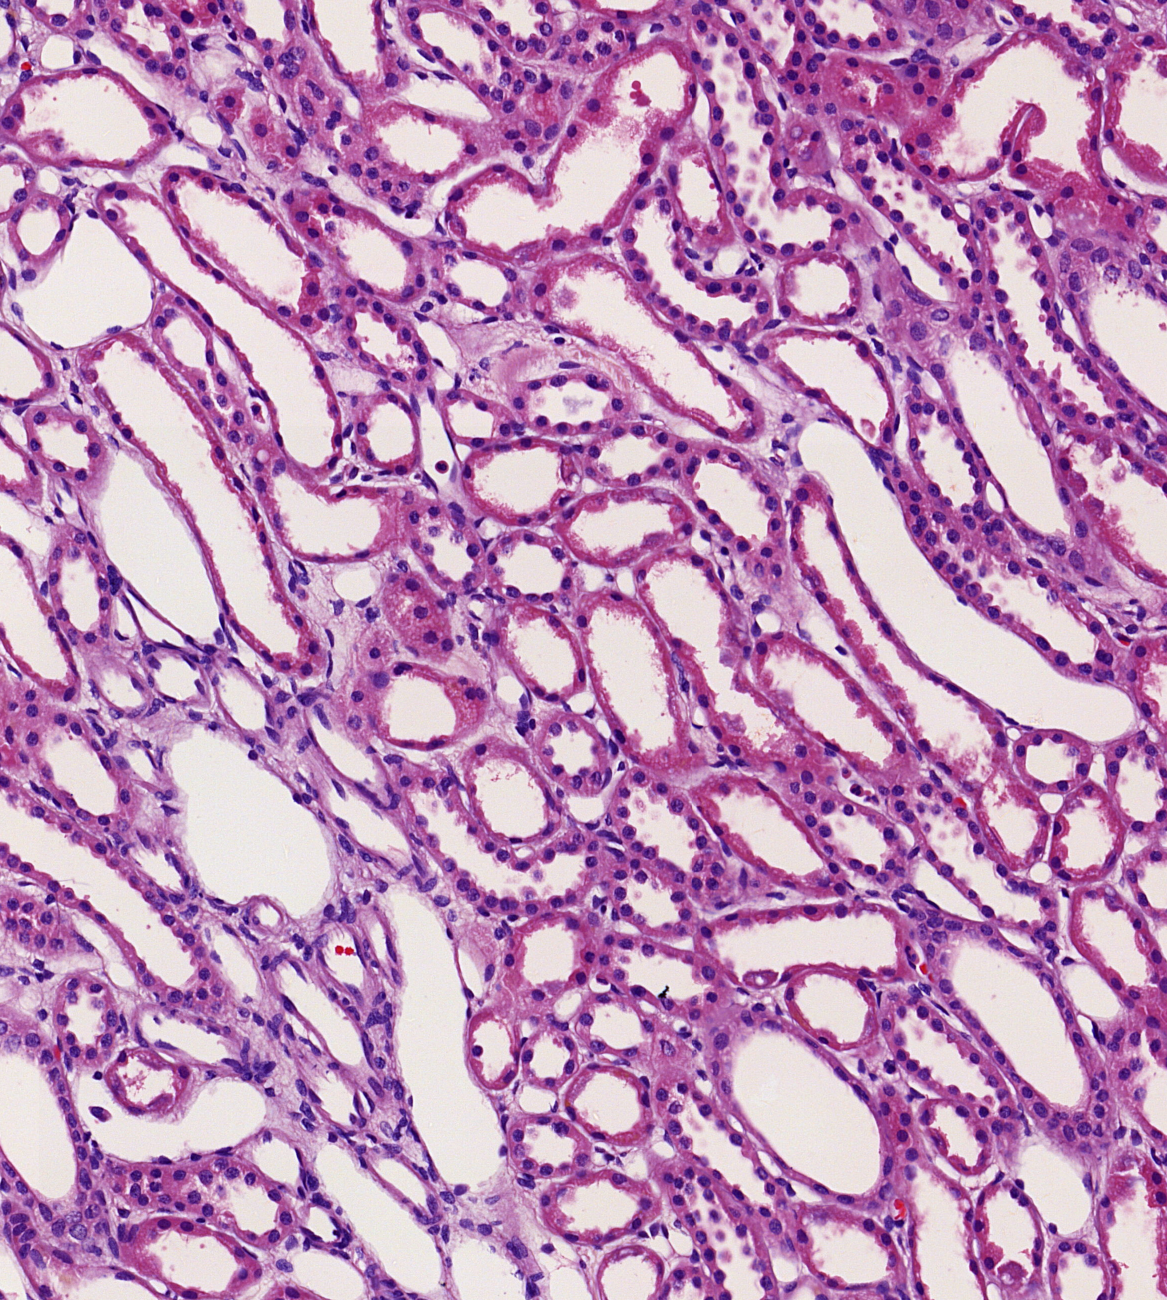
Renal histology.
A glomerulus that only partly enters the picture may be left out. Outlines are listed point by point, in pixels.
No glomeruli in this field.